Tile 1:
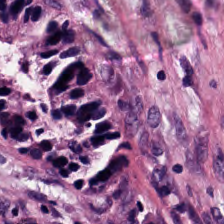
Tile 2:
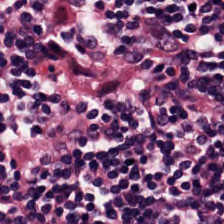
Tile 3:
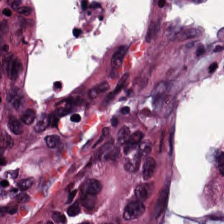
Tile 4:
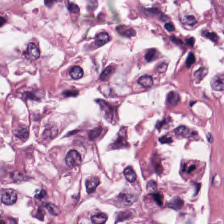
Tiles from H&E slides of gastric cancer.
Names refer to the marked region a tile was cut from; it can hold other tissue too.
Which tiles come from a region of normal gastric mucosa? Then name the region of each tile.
None of them.
Tile 1: tumor epithelium.
Tile 2: lymphocyte aggregate.
Tile 3: tumor epithelium.
Tile 4: tumor epithelium.